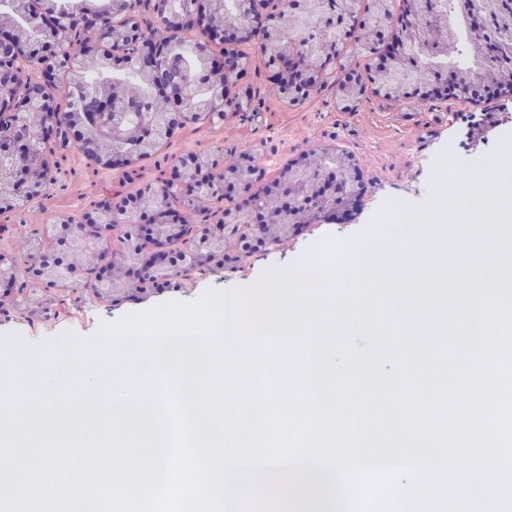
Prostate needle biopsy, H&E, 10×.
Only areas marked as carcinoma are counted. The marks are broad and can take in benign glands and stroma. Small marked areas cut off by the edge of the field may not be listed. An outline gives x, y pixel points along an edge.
Prostatic adenocarcinoma, Gleason pattern 4 in nearly all of the tissue.
No cribriform glands.
Pattern 4:
0,308 177,292 511,103 511,0 0,0